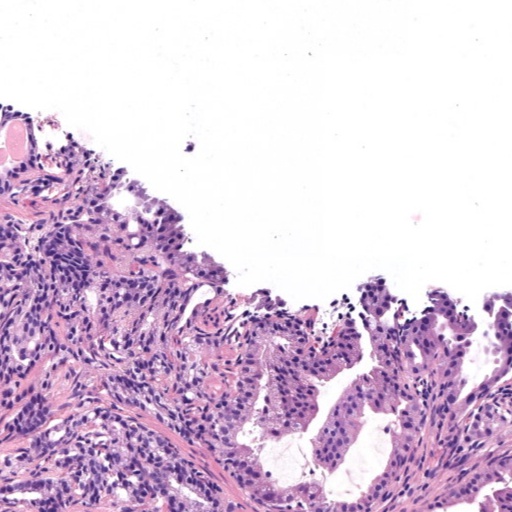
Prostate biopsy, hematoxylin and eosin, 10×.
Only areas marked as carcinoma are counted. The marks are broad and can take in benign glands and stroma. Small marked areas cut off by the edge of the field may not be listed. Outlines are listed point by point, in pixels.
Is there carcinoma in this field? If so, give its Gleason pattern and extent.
Yes: prostatic adenocarcinoma, Gleason pattern 4.
Pattern 4 in about 40% of the tissue.
Pattern 4:
(1, 191) (0, 511) (221, 511) (167, 439) (186, 433) (181, 408) (135, 357) (171, 284) (142, 219) (80, 188)